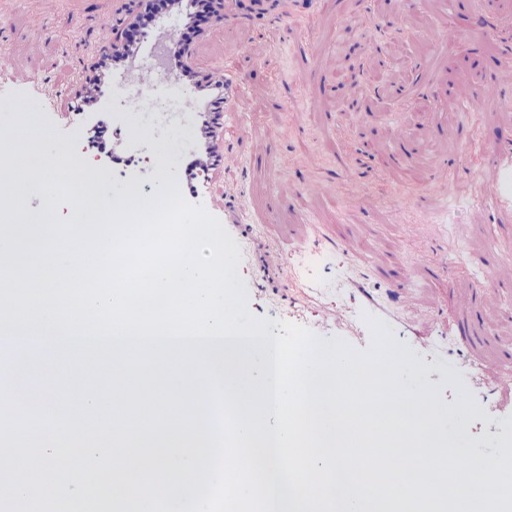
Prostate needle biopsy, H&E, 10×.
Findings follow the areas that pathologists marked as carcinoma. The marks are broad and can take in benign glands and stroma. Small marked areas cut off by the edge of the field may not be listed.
No carcinoma. Benign prostate.